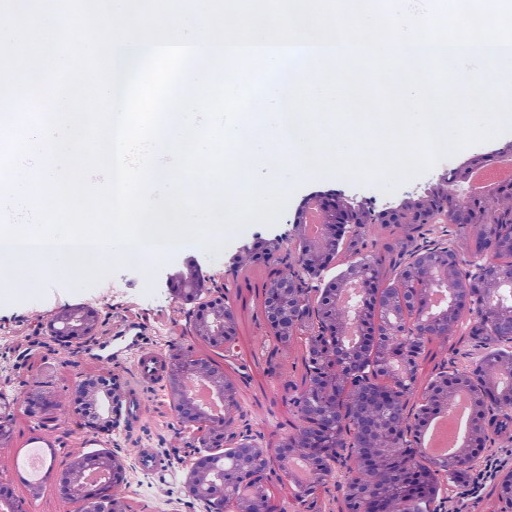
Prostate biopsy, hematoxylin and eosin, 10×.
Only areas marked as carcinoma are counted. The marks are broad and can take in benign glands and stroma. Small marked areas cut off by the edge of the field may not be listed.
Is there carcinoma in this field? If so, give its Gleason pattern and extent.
Yes: adenocarcinoma of the prostate, Gleason pattern 3.
Pattern 3 in nearly all of the tissue.